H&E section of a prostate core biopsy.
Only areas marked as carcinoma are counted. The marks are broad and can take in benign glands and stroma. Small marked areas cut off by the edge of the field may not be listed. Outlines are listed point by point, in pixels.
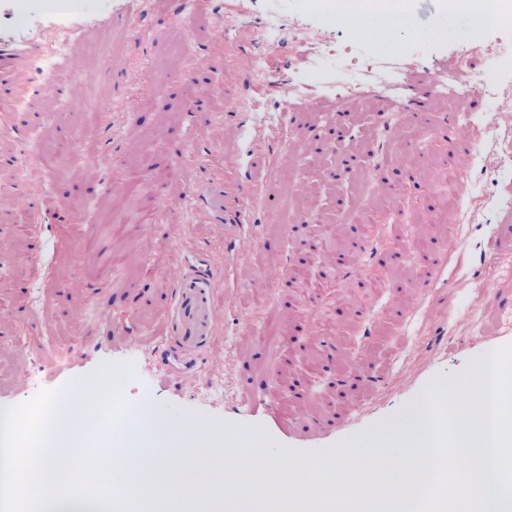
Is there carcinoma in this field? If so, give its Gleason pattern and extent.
Benign prostatic tissue; no carcinoma.